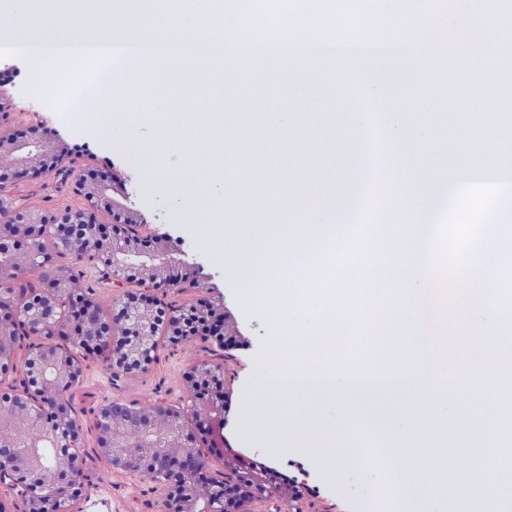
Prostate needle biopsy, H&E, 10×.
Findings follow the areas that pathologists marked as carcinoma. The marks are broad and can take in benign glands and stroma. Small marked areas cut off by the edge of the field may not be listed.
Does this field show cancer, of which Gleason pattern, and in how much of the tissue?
Yes: adenocarcinoma of the prostate, Gleason pattern 4.
Pattern 4 in nearly all of the tissue.
No cribriform glands.